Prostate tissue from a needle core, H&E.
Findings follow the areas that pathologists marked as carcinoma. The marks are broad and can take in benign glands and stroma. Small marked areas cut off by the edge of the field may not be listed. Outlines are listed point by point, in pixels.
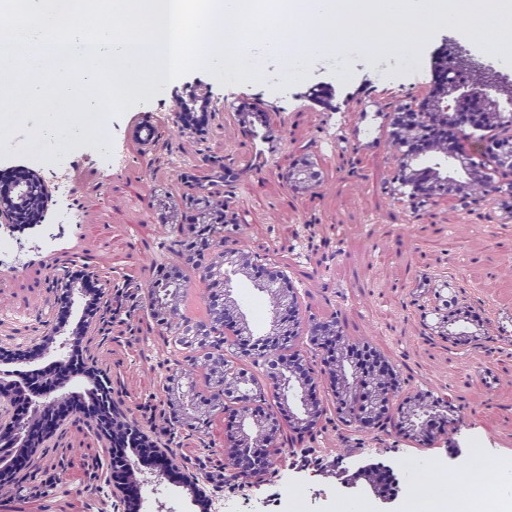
Prostatic adenocarcinoma, Gleason pattern 3 in about 35% of the tissue.
Pattern 3:
240,93 231,121 245,145 243,162 221,174 174,175 174,187 151,191 146,204 159,262 145,296 157,332 182,355 164,374 167,427 207,438 221,419 235,474 264,477 274,459 280,416 294,438 321,429 313,373 297,345 320,362 326,401 345,429 371,426 419,444 440,443 467,416 464,399 423,384 395,401 398,371 390,354 352,336 339,316 309,317 302,329 292,276 264,254 235,244 236,235 255,232 252,222 229,213 248,179 272,166 293,193 304,195 319,188 324,174 316,153 277,153 269,105 260,95
360,108 349,145 367,155 386,145 397,161 389,173 375,173 373,182 394,204 400,201 408,215 418,220 429,215 431,195 439,194 468,221 511,224 511,129 480,135 445,130 429,122 407,93 392,98 377,94
422,272 414,286 413,304 434,306 434,315 423,319 421,326 437,344 439,355 436,363 442,363 445,358 445,341 474,366 480,384 487,391 500,392 503,386 497,366 478,355 474,347 490,347 506,361 511,360 511,307 477,305 453,284 445,270